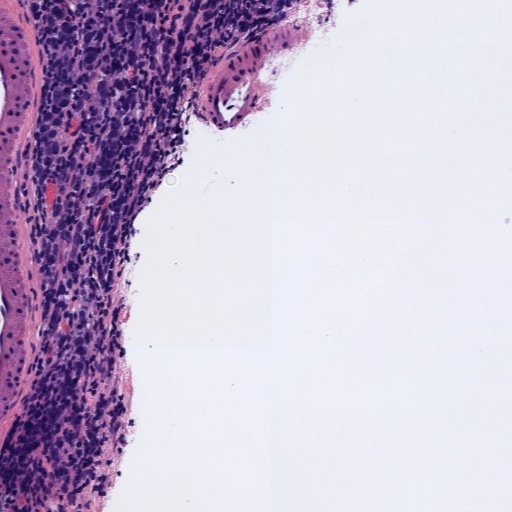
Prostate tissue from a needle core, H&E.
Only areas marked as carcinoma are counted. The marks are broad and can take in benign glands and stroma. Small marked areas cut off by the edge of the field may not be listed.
Prostatic adenocarcinoma, Gleason pattern 5 in about 60% of the tissue.